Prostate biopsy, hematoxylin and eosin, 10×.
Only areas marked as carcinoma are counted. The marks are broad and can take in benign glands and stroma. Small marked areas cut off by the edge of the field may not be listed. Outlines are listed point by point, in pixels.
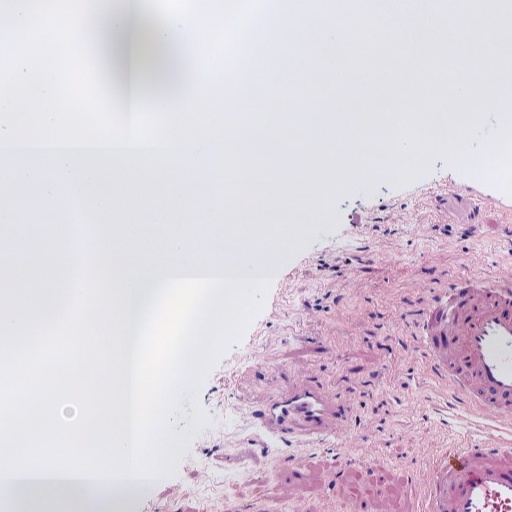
No carcinoma. Benign prostate.